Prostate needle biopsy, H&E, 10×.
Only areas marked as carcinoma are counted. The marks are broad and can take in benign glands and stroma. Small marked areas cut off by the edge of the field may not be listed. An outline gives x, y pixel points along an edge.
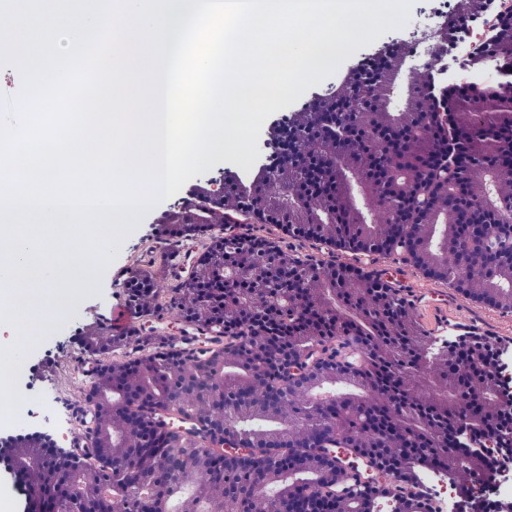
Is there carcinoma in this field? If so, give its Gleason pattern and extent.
Yes: adenocarcinoma, Gleason pattern 4.
Pattern 4 in about 90% of the tissue.
Cribriform glands are present.
Pattern 4:
(511, 0) (496, 84) (381, 52) (271, 132) (243, 184) (172, 210) (143, 259) (199, 258) (164, 286) (123, 272) (64, 345) (84, 442) (0, 443) (24, 511) (487, 509) (511, 476) (511, 391) (473, 336) (429, 330) (405, 270) (511, 312)